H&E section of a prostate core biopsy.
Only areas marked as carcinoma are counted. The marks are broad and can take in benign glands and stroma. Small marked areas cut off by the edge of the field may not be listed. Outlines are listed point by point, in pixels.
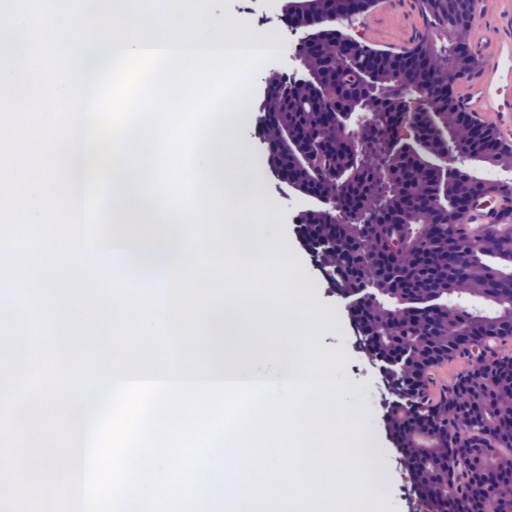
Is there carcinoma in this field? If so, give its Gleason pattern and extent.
Yes: prostatic adenocarcinoma, Gleason pattern 4.
Pattern 4 in nearly all of the tissue.
There is a cribriform component.
Pattern 4:
(297, 0) (293, 26) (345, 25) (302, 40) (296, 71) (271, 71) (265, 164) (319, 203) (297, 218) (301, 249) (387, 394) (414, 396) (511, 336) (511, 142) (463, 91) (485, 65) (483, 0)
(511, 356) (465, 373) (429, 408) (387, 412) (387, 437) (406, 469) (415, 511) (511, 511)